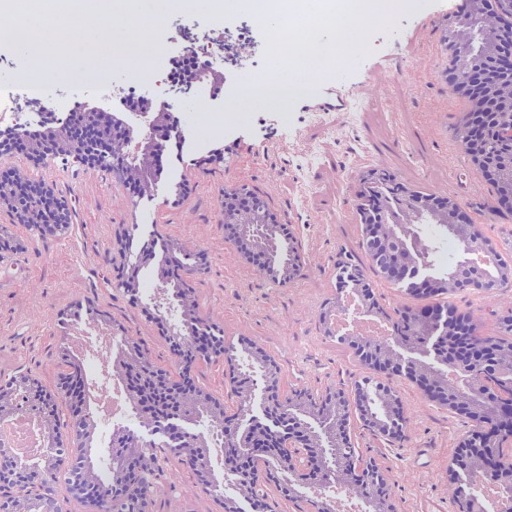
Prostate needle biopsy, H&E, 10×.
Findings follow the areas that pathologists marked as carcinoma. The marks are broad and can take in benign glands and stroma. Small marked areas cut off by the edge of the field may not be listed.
Diagnosis: adenocarcinoma
Gleason pattern 3: nearly all of the tissue